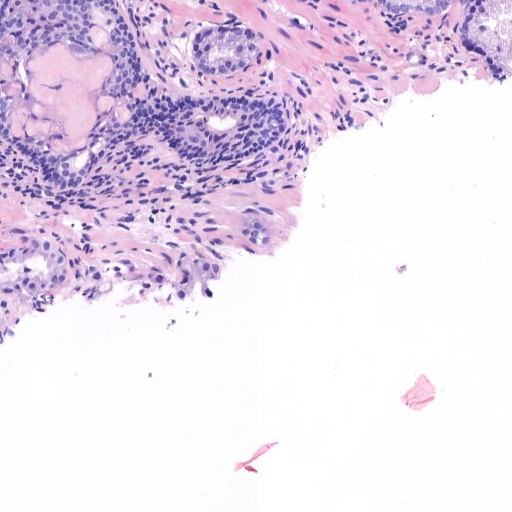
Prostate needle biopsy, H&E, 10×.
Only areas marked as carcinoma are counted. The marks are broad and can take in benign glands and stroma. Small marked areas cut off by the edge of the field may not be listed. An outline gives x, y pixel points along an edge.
Adenocarcinoma, Gleason pattern 3 in about 10% of the tissue.
Pattern 3:
187,60 199,75 235,76 271,51 277,36 281,6 304,3 324,12 329,11 337,0 194,0 200,18 188,38
360,0 380,16 435,14 496,83 511,80 511,0